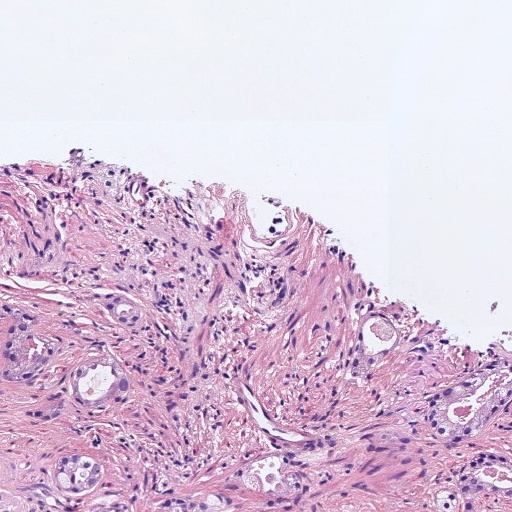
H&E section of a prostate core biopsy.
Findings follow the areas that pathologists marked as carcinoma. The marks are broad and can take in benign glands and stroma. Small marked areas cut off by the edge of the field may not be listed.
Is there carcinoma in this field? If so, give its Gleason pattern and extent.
Yes: adenocarcinoma of the prostate, Gleason pattern 3.
Pattern 3 in about 5% of the tissue.